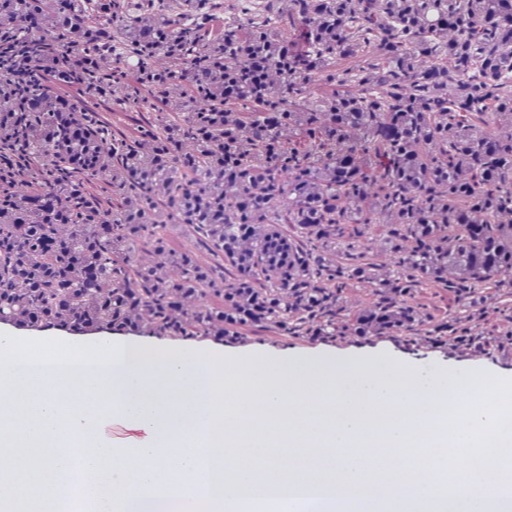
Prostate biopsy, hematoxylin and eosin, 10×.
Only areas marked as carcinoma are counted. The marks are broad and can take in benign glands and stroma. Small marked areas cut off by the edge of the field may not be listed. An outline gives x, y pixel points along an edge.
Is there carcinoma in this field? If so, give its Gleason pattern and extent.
Yes: prostatic adenocarcinoma, Gleason pattern 5.
Pattern 5 in nearly all of the tissue.
Pattern 5:
(0, 0) (0, 324) (383, 332) (511, 368) (511, 0)